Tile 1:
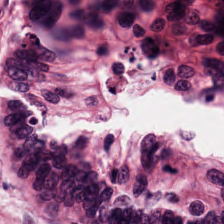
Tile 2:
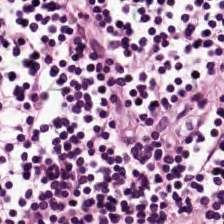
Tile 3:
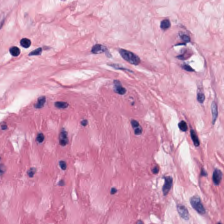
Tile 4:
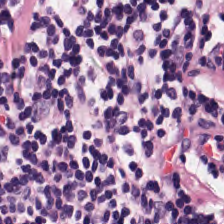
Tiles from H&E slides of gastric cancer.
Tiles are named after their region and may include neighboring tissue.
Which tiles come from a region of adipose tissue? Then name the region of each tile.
None of them.
Tile 1: tumor epithelium.
Tile 2: lymphocyte aggregate.
Tile 3: smooth muscle.
Tile 4: lymphocyte aggregate.